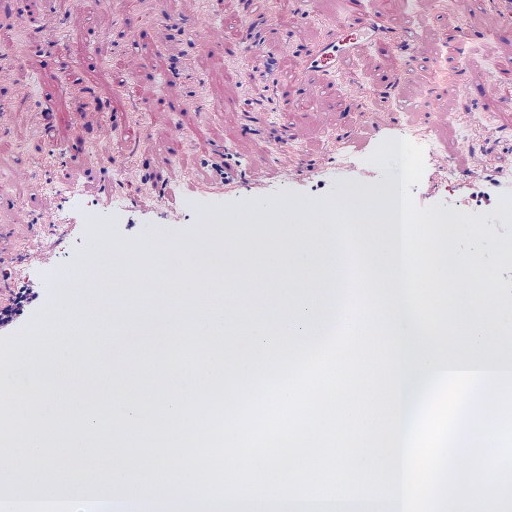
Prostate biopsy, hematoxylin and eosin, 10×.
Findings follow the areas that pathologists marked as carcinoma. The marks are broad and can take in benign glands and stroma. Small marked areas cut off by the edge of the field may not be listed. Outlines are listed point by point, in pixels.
Benign prostatic tissue; no carcinoma.